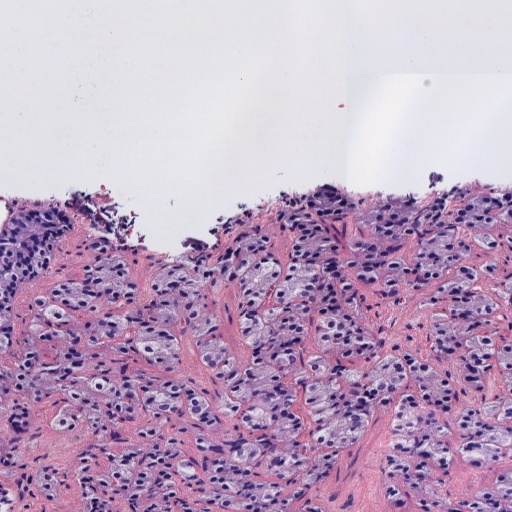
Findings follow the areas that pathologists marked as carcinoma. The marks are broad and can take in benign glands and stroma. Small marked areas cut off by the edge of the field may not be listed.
H&E section of a prostate core biopsy.
Diagnosis: adenocarcinoma
Gleason pattern 5: nearly all of the tissue